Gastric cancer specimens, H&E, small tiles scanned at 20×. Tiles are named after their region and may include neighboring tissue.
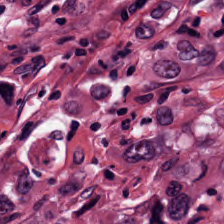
Tissue class: tumor epithelium.
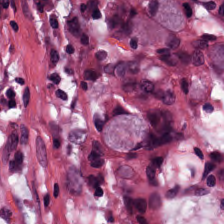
Tissue class: tumor epithelium.